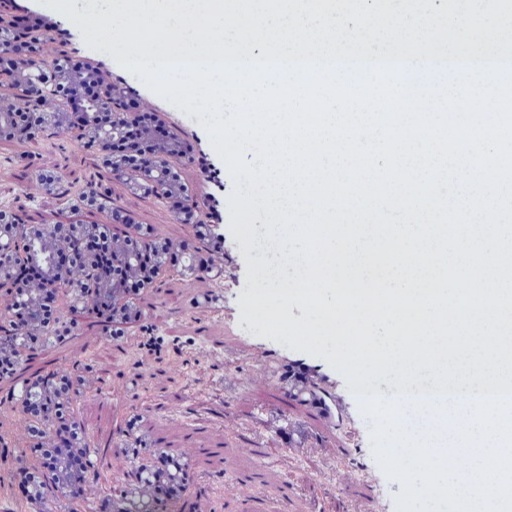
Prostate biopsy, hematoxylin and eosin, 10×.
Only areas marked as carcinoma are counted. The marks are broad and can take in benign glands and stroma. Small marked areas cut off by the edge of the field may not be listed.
Adenocarcinoma, Gleason pattern 4 in about 65% of the tissue.